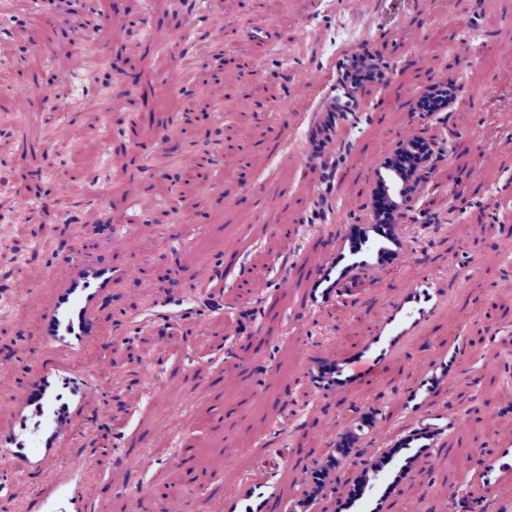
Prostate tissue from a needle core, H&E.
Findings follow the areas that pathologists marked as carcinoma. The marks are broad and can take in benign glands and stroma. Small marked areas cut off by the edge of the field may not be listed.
No carcinoma. Benign prostate.